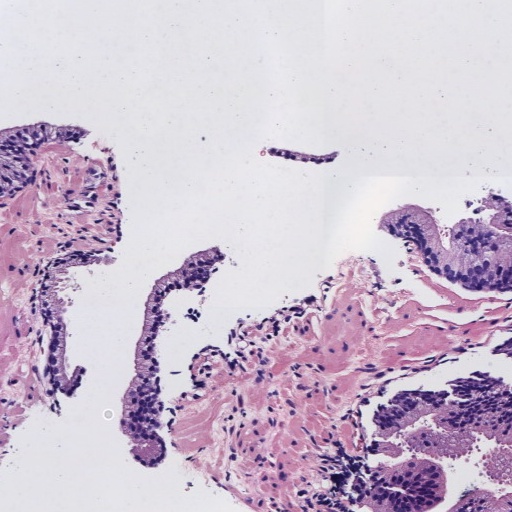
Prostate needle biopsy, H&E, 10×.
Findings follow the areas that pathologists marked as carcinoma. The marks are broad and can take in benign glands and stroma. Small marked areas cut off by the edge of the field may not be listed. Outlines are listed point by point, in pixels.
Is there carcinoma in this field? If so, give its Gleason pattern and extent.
Benign prostatic tissue; no carcinoma.